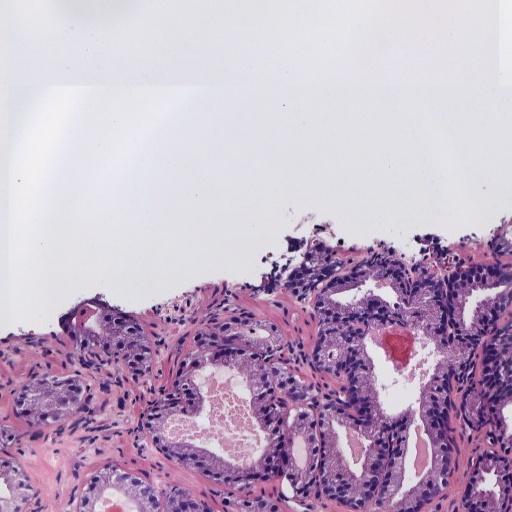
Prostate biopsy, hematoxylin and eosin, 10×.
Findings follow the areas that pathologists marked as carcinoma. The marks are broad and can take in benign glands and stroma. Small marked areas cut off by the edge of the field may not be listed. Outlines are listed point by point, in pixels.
Diagnosis: prostatic adenocarcinoma
Gleason pattern 3: about 85% of the tissue
Pattern 3:
511,221 444,275 307,256 291,344 243,304 163,334 115,302 64,323 0,421 0,511 32,511 28,448 125,443 76,465 64,511 511,511